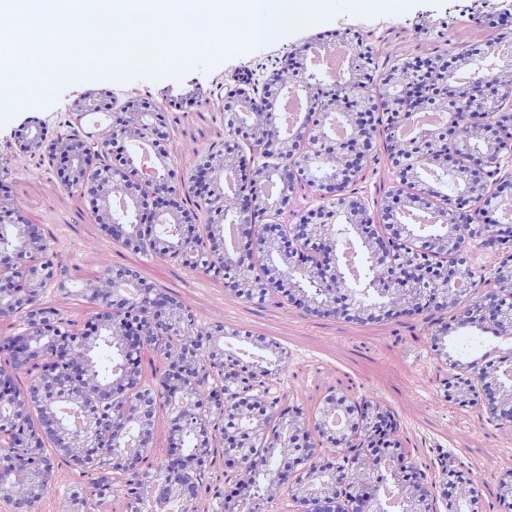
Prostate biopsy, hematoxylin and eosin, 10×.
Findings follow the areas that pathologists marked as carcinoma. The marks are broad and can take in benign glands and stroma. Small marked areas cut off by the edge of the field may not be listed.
Prostatic adenocarcinoma, Gleason pattern 3 in nearly all of the tissue.